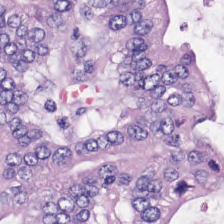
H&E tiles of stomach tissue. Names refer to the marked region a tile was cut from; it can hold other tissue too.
Tissue class: tumor epithelium.
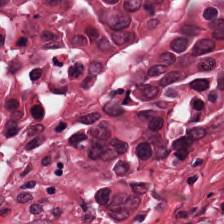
Tissue class: tumor epithelium.
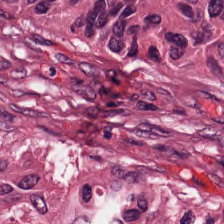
Tissue class: stroma.
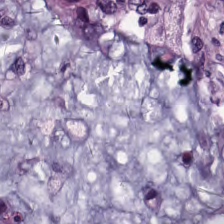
Tissue class: mucus.